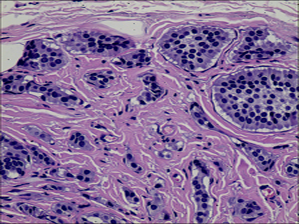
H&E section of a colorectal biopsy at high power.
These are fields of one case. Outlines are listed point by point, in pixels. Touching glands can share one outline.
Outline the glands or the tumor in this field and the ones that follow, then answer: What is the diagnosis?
Tumor in the picture above:
0,81 0,88 8,92 20,93 23,91 38,91 42,93 43,100 65,105 80,104 82,102 81,100 64,93 58,87 54,87 48,84 36,84 32,81 24,79 22,76 12,74 9,77
0,131 0,175 4,178 22,174 27,163 53,164 52,158 35,145 26,145
77,210 77,205 74,202 69,201 55,202 51,207 51,215 47,215 38,207 27,206 23,203 17,202 10,203 12,207 25,213 31,214 35,217 52,220 57,223 61,223 61,217 67,216
134,43 120,36 107,37 95,32 74,33 51,40 33,39 26,43 23,55 13,68 56,70 66,63 69,52 113,56 132,48
95,177 95,174 92,171 83,168 78,174 75,175 68,173 64,169 56,169 51,171 51,174 60,176 73,176 87,183 91,182
124,222 112,214 104,213 97,217 83,218 80,223 124,223
84,75 85,79 88,82 99,87 103,87 105,85 106,81 109,78 111,78 110,72 107,71 98,71 91,74
149,57 144,49 139,49 124,55 120,60 115,62 115,64 121,67 141,66 148,63
150,70 139,74 145,83 145,88 138,97 141,103 144,103 150,99 157,98 163,91 157,85 154,75
152,189 149,192 149,194 153,198 151,200 146,200 146,208 149,215 159,218 168,218 167,212 161,205 161,199 157,188
236,33 230,29 206,26 167,28 158,41 165,57 192,72 211,66 220,52 236,38
192,104 190,108 192,116 204,128 217,130 207,119 202,109 197,104
195,160 193,162 193,181 195,187 194,197 198,204 198,214 194,222 208,223 211,215 212,199 207,190 209,173 201,161
212,83 216,110 239,127 285,130 298,123 296,71 266,67 242,69
229,58 234,61 244,58 272,58 297,48 265,30 248,27 241,42 230,52
230,202 234,207 234,216 251,220 261,213 254,202 246,202 241,199 232,200
243,148 244,152 251,157 262,169 268,166 275,157 273,153 267,152 255,144 247,143
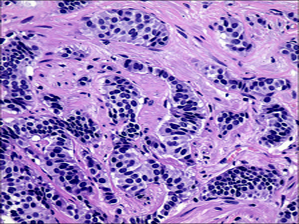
Tumor in the picture above:
38,34 14,32 0,38 0,85 6,88 0,96 0,107 7,112 32,107 29,84 46,51 37,40
286,177 243,164 205,184 199,183 187,143 204,116 200,99 189,84 157,67 123,59 127,70 163,76 172,91 171,117 156,137 141,133 136,121 144,97 141,88 116,76 106,76 102,87 113,122 119,118 127,122 120,132 111,135 114,149 109,163 115,185 130,198 147,201 143,195 149,182 162,182 169,189 152,214 125,217 118,209 108,216 88,204 92,187 78,166 73,140 99,182 103,198 114,202 115,197 93,152 99,141 99,128 85,110 67,113 59,97 42,95 48,113 0,121 0,223 58,223 52,216 54,207 72,215 78,223 167,223 192,200 224,200 234,195 264,197 282,185; excluding 10,147 15,143 24,147 31,161 38,164 47,173 47,175 56,184 57,184 68,194 72,195 74,199 77,201 77,203 76,204 72,201 70,201 69,202 65,201 54,189 51,188 48,185 47,182 43,180 37,174 36,174 33,171 33,170 28,166 27,163 20,156 18,156 13,151 12,151 10,149; excluding 131,141 135,137 140,136 147,142 148,148 151,151 163,157 172,157 176,159 182,165 182,168 176,169 170,165 162,164 156,159 150,159 145,152 133,145
53,14 70,11 74,8 84,8 94,0 56,0 56,7
57,53 67,58 80,59 85,57 89,53 90,50 89,48 85,48 83,50 79,50 74,52 64,47 59,48
82,18 81,32 84,35 95,33 105,43 110,40 128,41 159,48 168,40 164,24 142,9 116,9 88,14
200,68 202,74 217,88 226,92 245,95 263,103 258,118 260,120 267,118 270,122 259,140 260,143 267,146 280,144 289,137 296,136 298,126 295,120 286,115 272,96 275,90 289,86 287,80 243,78 239,80 218,63 207,63
215,23 214,28 216,35 222,44 226,45 241,56 246,56 249,53 251,44 244,34 241,23 238,19 233,17 222,18
247,114 243,111 234,115 229,112 219,113 217,117 219,123 219,136 223,137 227,132 241,125 247,119
298,196 280,214 278,223 298,223
Adenocarcinoma.